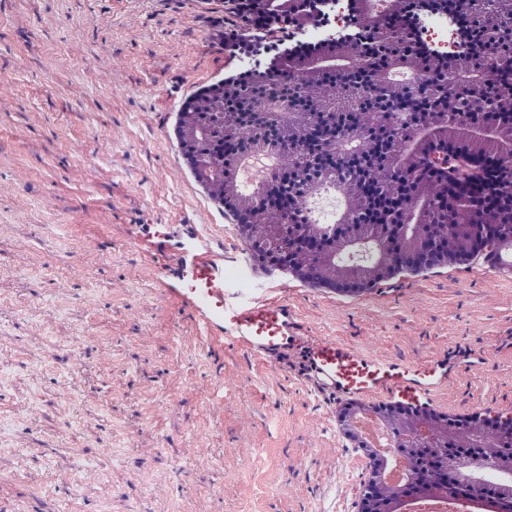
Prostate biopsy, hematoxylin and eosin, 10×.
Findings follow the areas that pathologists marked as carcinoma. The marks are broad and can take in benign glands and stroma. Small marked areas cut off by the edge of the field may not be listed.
Diagnosis: adenocarcinoma
Gleason pattern 4: about 35% of the tissue
Cribriform glands are present.